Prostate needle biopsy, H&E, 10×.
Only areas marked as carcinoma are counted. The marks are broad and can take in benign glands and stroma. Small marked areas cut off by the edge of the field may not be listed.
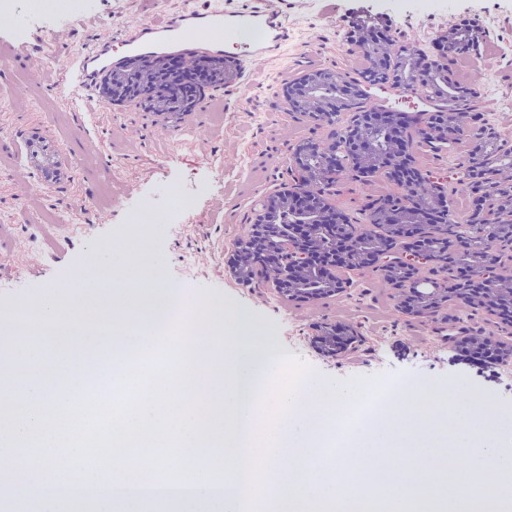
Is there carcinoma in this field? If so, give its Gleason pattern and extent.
Yes: adenocarcinoma, Gleason pattern 4.
Pattern 4 in about 50% of the tissue.
Cribriform pattern: absent.